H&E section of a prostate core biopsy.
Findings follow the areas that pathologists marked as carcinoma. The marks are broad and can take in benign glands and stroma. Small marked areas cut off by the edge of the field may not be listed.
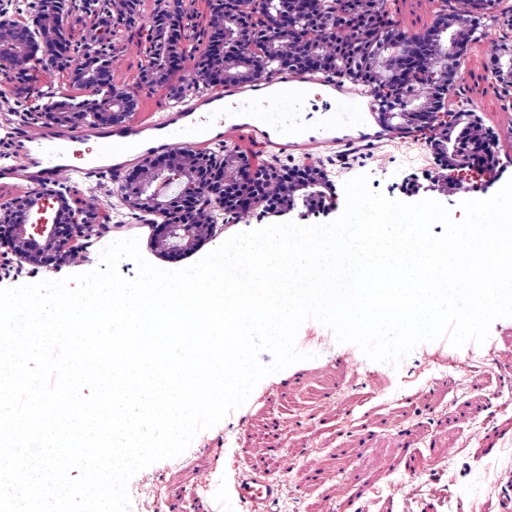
Diagnosis: adenocarcinoma of the prostate
Gleason pattern 4: about 25% of the tissue